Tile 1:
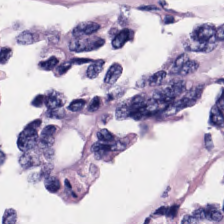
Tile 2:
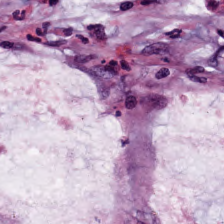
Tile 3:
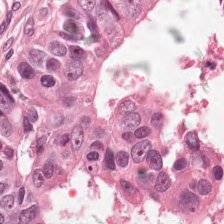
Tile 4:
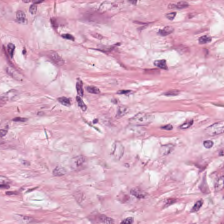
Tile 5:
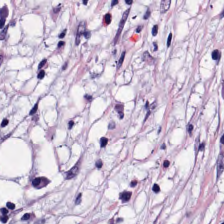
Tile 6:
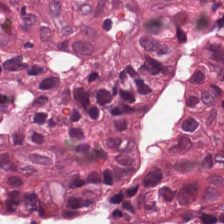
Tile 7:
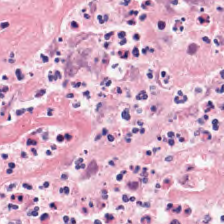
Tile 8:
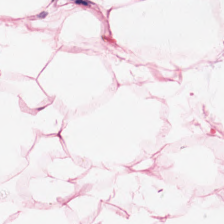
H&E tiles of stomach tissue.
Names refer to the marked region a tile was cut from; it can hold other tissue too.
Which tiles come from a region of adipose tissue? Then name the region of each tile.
Tile 8.
Tile 1: tumor epithelium.
Tile 2: mucin.
Tile 3: tumor epithelium.
Tile 4: stroma.
Tile 5: stroma.
Tile 6: tumor epithelium.
Tile 7: debris.
Tile 8: adipose tissue.